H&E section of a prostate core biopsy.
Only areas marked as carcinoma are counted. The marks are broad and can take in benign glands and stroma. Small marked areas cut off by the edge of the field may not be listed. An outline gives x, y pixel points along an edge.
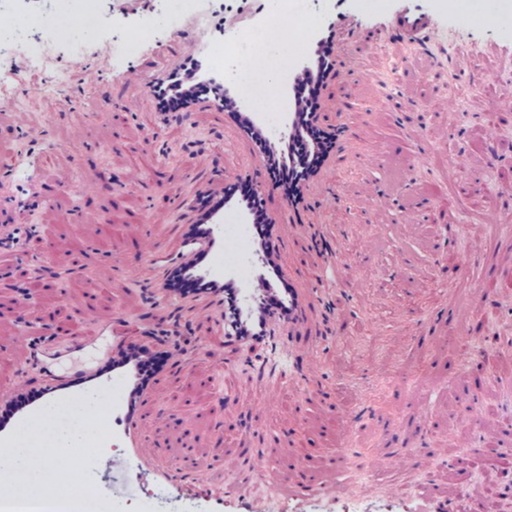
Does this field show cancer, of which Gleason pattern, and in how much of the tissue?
Benign prostatic tissue; no carcinoma.